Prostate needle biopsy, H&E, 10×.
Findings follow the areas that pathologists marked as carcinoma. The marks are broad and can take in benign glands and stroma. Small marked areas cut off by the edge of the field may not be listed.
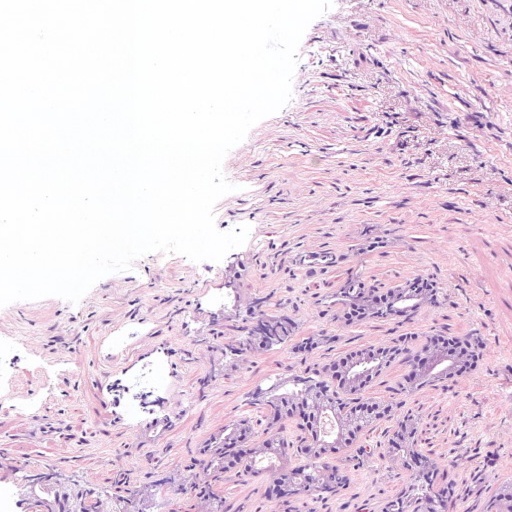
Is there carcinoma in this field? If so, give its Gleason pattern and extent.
Yes: adenocarcinoma, Gleason pattern 4.
Pattern 4 in about 65% of the tissue.